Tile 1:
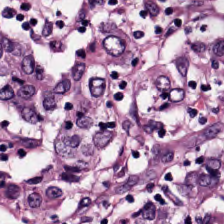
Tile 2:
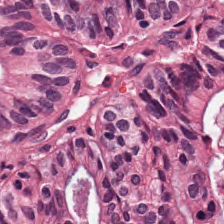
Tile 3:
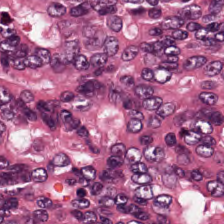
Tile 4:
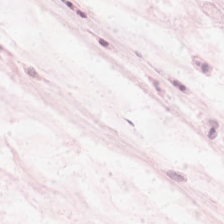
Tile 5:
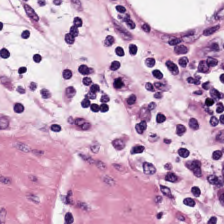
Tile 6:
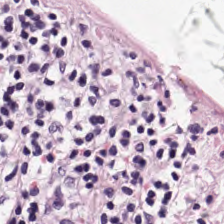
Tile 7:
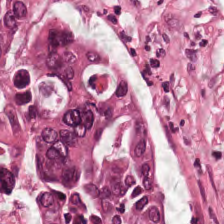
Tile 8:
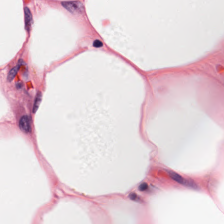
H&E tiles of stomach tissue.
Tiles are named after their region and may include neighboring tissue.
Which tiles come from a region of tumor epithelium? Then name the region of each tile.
Tiles 1, 2, 3 and 7.
Tile 1: tumor epithelium.
Tile 2: tumor epithelium.
Tile 3: tumor epithelium.
Tile 4: stroma.
Tile 5: lymphocyte aggregate.
Tile 6: lymphocyte aggregate.
Tile 7: tumor epithelium.
Tile 8: adipose tissue.